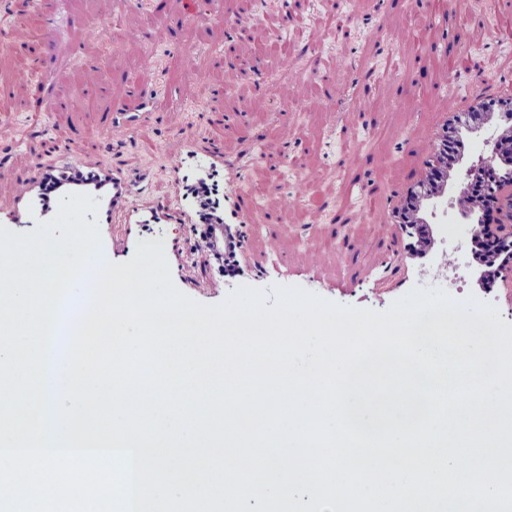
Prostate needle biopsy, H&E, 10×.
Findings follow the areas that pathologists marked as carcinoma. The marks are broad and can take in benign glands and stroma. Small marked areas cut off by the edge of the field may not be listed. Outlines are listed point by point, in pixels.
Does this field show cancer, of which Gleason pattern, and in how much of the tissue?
Benign prostatic tissue; no carcinoma.